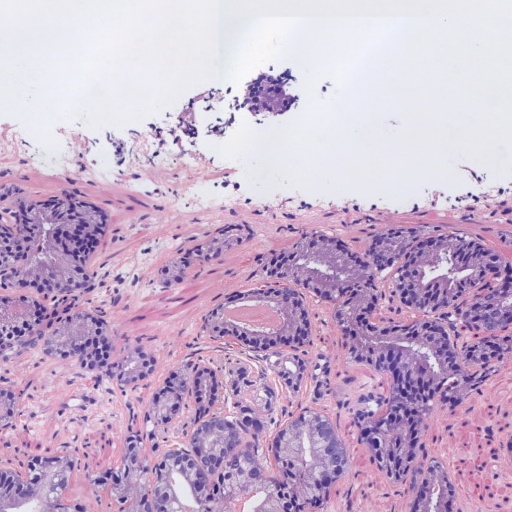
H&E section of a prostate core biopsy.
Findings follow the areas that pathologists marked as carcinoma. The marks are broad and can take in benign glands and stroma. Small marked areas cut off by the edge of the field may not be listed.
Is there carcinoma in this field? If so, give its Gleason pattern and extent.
Yes: adenocarcinoma, Gleason pattern 3.
Pattern 3 in about 75% of the tissue.